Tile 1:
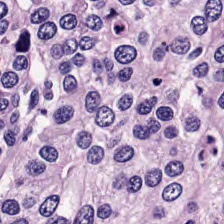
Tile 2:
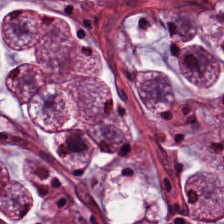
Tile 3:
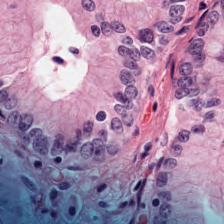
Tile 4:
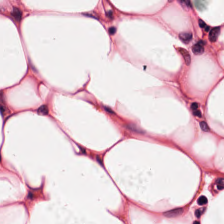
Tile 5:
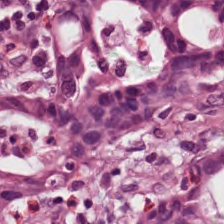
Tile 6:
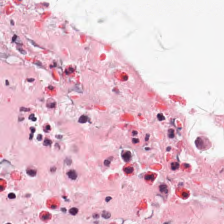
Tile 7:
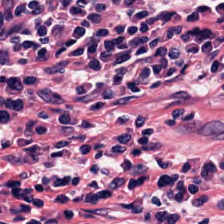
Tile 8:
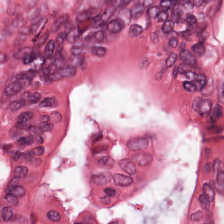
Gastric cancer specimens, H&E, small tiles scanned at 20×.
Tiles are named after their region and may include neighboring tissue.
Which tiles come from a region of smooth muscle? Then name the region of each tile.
None of them.
Tile 1: tumor epithelium.
Tile 2: tumor epithelium.
Tile 3: normal gastric mucosa.
Tile 4: adipose tissue.
Tile 5: tumor epithelium.
Tile 6: debris.
Tile 7: lymphocyte aggregate.
Tile 8: tumor epithelium.